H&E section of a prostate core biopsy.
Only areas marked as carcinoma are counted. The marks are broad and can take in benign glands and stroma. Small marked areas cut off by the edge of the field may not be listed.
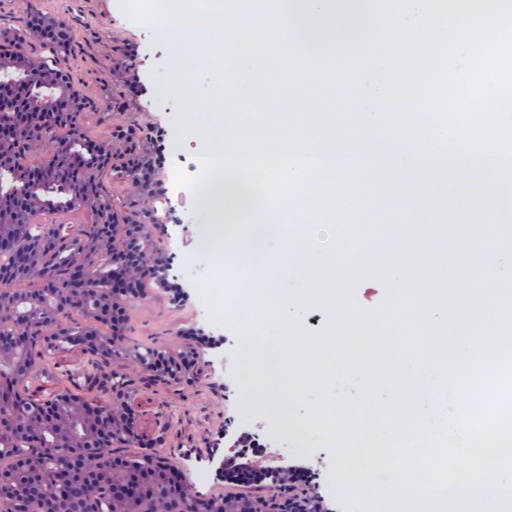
Adenocarcinoma, Gleason pattern 4 in about 85% of the tissue.